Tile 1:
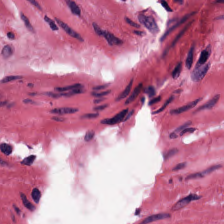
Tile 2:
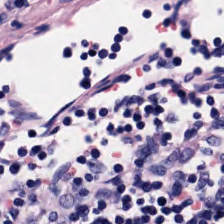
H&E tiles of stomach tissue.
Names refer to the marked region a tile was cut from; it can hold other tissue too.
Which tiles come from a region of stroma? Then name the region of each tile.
None of them.
Tile 1: smooth muscle.
Tile 2: lymphocyte aggregate.